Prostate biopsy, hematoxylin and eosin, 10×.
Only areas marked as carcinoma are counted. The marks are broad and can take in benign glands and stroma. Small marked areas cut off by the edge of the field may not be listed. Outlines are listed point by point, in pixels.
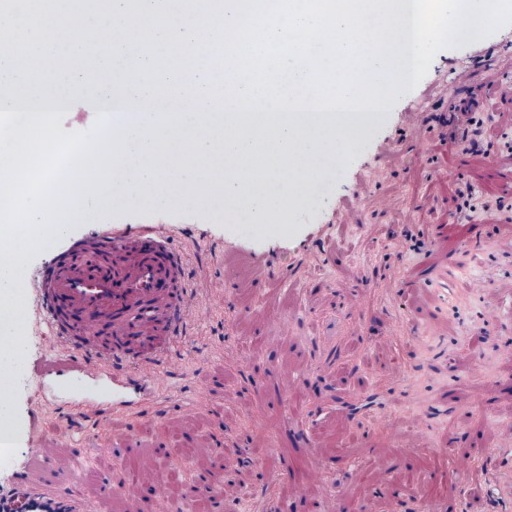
Benign prostatic tissue; no carcinoma.